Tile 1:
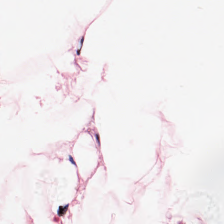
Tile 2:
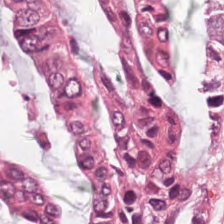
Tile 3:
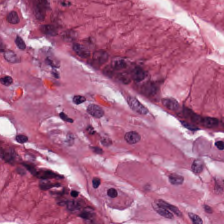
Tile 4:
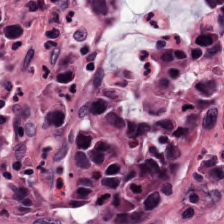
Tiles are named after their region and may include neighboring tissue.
Stomach tissue of gastric cancer patients, hematoxylin and eosin.
Tile 1: adipose tissue.
Tile 2: tumor epithelium.
Tile 3: normal gastric mucosa.
Tile 4: tumor epithelium.